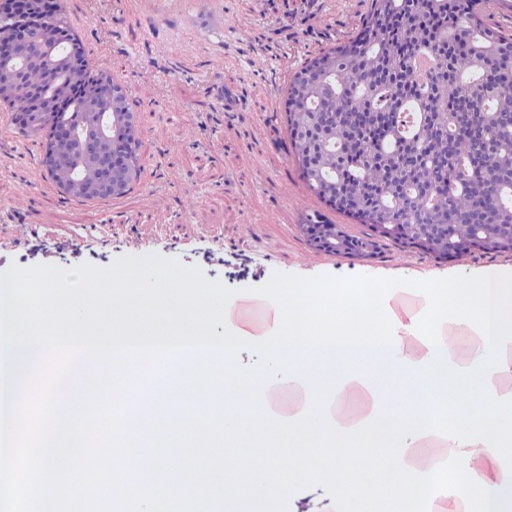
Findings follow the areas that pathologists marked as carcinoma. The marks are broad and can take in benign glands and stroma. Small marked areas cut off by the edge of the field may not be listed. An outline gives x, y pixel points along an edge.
Prostate tissue from a needle core, H&E.
Diagnosis: adenocarcinoma
Gleason pattern 4: about 60% of the tissue
Cribriform glands are present.
Pattern 4:
0,0 0,120 6,139 32,157 41,191 51,202 82,217 115,215 148,184 146,117 122,60 126,28 150,15 169,15 195,33 221,39 226,10 214,0 144,4 117,22 107,55 89,57 81,49 72,0
361,0 291,57 275,100 281,182 299,211 288,246 353,270 510,260 511,0